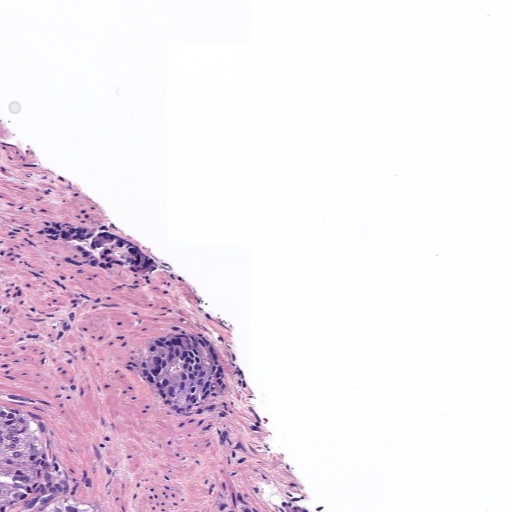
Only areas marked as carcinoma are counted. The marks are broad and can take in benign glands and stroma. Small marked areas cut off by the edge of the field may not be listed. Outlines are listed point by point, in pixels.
H&E section of a prostate core biopsy.
Adenocarcinoma, Gleason pattern 4 in about 15% of the tissue.
Pattern 4:
0,396 0,511 101,511 98,503 64,487 60,439 45,416
150,335 144,340 137,372 169,410 191,415 199,406 227,395 224,366 209,338 184,329